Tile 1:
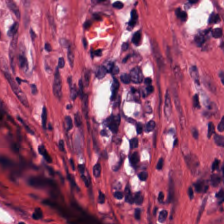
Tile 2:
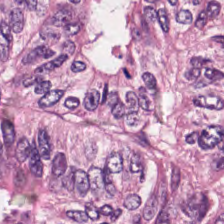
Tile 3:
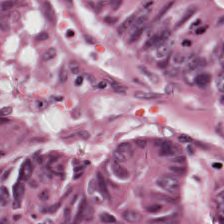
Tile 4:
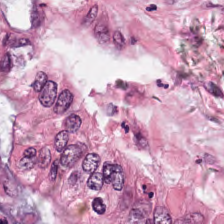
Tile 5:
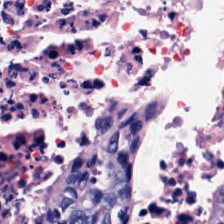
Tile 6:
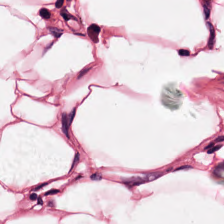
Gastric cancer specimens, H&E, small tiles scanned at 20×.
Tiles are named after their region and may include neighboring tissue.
Tile 1: stroma.
Tile 2: tumor epithelium.
Tile 3: tumor epithelium.
Tile 4: tumor epithelium.
Tile 5: debris.
Tile 6: adipose tissue.